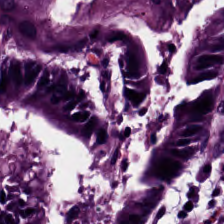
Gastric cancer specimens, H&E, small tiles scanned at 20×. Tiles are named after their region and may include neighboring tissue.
Tissue type: tumor epithelium.
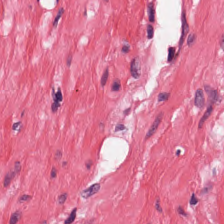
Tissue type: smooth muscle.
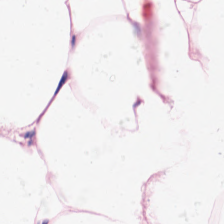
Tissue type: adipose tissue.
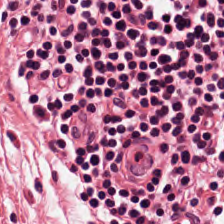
Tissue type: lymphocyte aggregate.
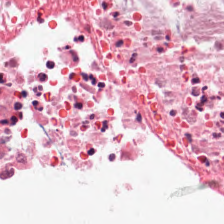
Tissue type: debris.
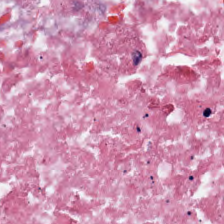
Tissue type: debris.
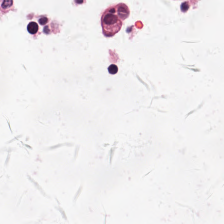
Tissue type: mucin.
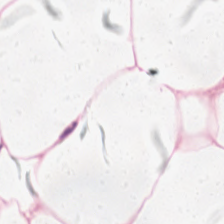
Tissue type: adipose tissue.